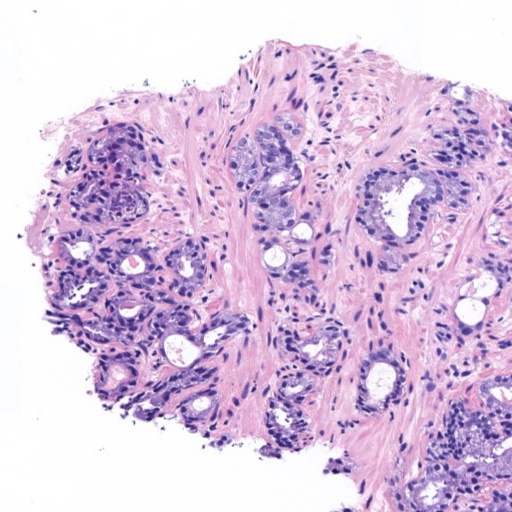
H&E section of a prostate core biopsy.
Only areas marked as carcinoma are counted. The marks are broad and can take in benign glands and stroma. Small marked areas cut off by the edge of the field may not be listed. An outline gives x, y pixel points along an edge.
Diagnosis: prostatic adenocarcinoma
Gleason pattern 3: about 80% of the tissue
Pattern 3:
511,99 439,80 411,153 367,169 335,227 290,119 229,113 209,167 240,225 219,246 160,229 147,125 81,121 46,168 42,277 90,392 218,445 325,446 359,511 511,511